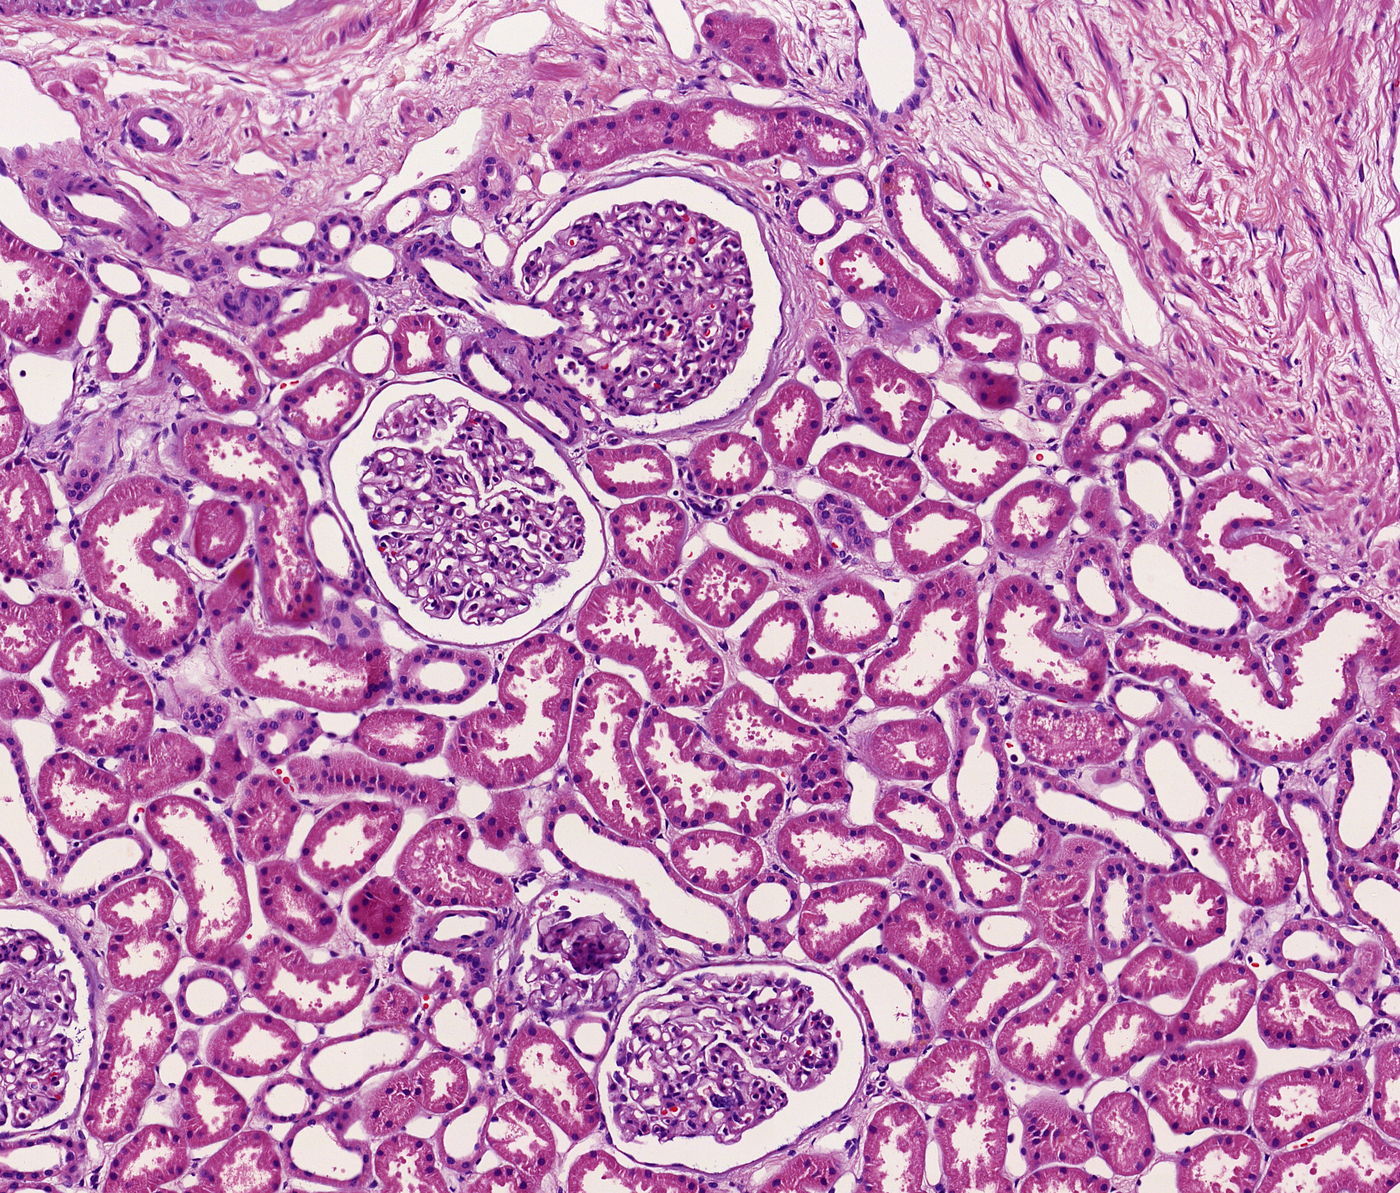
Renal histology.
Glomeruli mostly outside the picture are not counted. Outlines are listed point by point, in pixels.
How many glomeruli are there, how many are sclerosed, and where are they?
5 glomeruli, none sclerotic.
Non-sclerosed:
- 0,890 0,1155 33,1156 94,1093 104,1006 85,925 (cut by the edge)
- 350,389 323,430 321,477 396,609 421,636 464,647 516,644 562,629 591,595 605,548 606,499 584,459 548,424 471,373 437,364 389,367
- 774,196 689,162 636,164 573,181 517,232 498,274 519,332 614,440 710,430 753,409 783,372 804,328 810,280 800,237
- 584,880 562,883 514,922 507,977 549,1019 608,1014 648,972 629,915
- 861,999 802,962 752,959 670,979 622,1008 588,1056 601,1113 640,1157 693,1177 755,1172 810,1149 856,1110 873,1065